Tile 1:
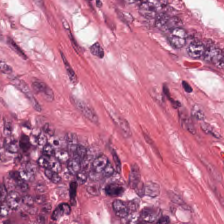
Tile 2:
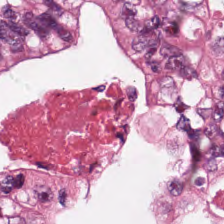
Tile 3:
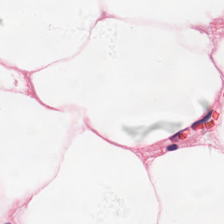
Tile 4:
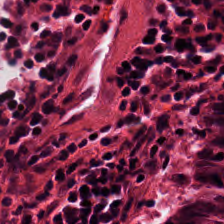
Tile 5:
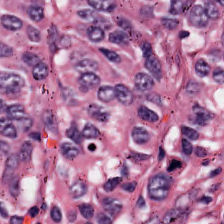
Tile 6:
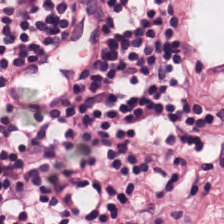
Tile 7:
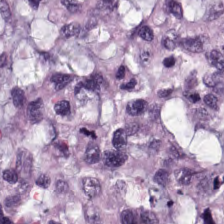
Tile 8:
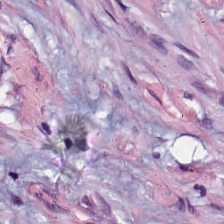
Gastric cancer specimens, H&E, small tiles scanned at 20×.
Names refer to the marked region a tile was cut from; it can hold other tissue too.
Tile 1: tumor epithelium.
Tile 2: tumor epithelium.
Tile 3: adipose tissue.
Tile 4: lymphocyte aggregate.
Tile 5: tumor epithelium.
Tile 6: lymphocyte aggregate.
Tile 7: tumor epithelium.
Tile 8: stroma.